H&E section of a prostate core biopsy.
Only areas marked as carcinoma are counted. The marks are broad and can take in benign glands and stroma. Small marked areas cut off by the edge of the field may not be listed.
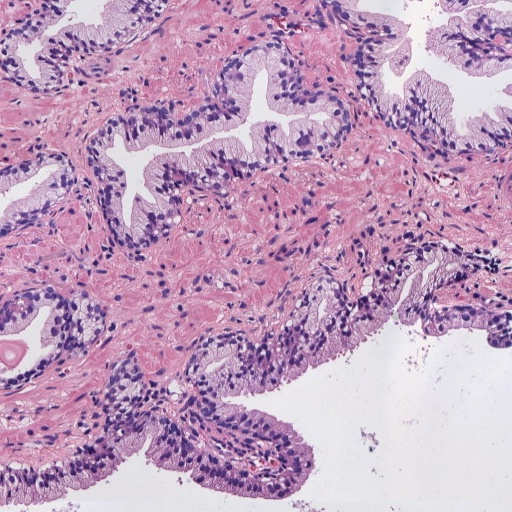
No carcinoma. Benign prostate.